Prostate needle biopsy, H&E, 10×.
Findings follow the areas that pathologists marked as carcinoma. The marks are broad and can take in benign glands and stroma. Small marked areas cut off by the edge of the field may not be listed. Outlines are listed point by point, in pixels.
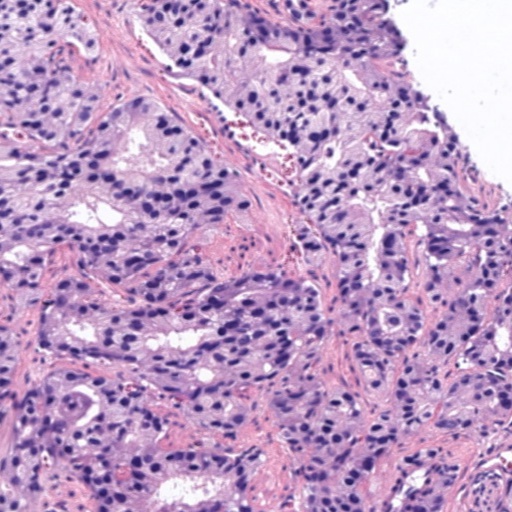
Prostatic adenocarcinoma, Gleason pattern 4 in about 25% of the tissue.
Pattern 4:
(122, 0) (186, 84) (292, 158) (304, 269) (321, 279) (332, 255) (345, 258) (353, 276) (338, 288) (332, 327) (364, 342) (348, 360) (367, 390) (388, 393) (441, 317) (428, 289) (436, 242) (482, 251) (501, 227) (460, 180) (451, 137) (416, 92) (357, 77) (251, 3)